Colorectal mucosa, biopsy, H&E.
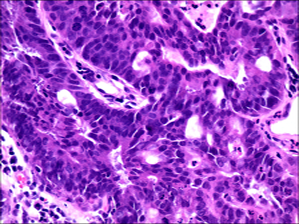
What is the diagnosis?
Adenocarcinoma.